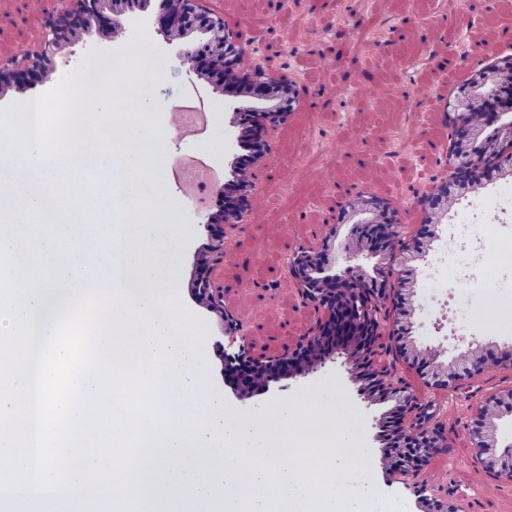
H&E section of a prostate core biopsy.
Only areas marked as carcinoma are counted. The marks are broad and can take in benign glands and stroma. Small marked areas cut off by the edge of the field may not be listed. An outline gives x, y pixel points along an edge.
Benign prostatic tissue; no carcinoma.